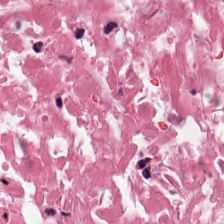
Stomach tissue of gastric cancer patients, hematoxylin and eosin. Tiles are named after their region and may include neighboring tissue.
Tissue type: debris.
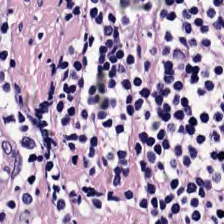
Tissue type: lymphocyte aggregate.
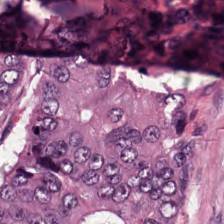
Tissue type: tumor epithelium.
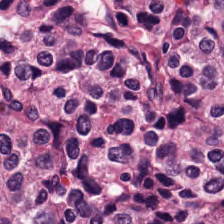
Tissue type: tumor epithelium.